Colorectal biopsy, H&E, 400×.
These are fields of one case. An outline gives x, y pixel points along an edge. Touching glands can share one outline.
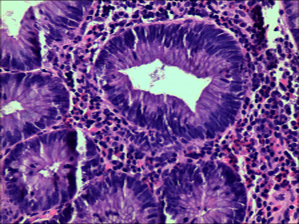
Glands in the picture above:
0,65 14,70 37,68 50,43 78,25 92,0 0,0
66,89 48,76 0,74 0,149 59,118 68,109
74,130 33,137 17,144 5,158 5,192 22,211 46,210 75,193 78,153
158,212 146,185 124,173 112,172 68,205 59,222 158,223
107,41 96,59 103,73 101,86 108,100 135,124 186,138 211,138 233,123 245,91 240,79 244,59 224,30 209,24 196,24 190,30 178,24 135,27
171,170 162,197 176,223 242,222 245,188 228,166 218,160 199,160
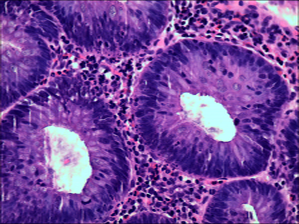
Glands in the picture above:
29,0 0,0 1,107 39,83 50,58 39,36 57,35 52,18
72,70 0,123 0,223 92,220 111,208 127,178 126,148 110,127 107,105
40,0 72,41 88,50 101,44 138,50 142,41 151,39 152,27 165,19 160,0
175,220 161,219 156,214 151,213 148,215 143,214 139,217 134,216 127,223 175,223
175,44 143,75 143,94 135,100 147,145 195,174 249,175 264,169 271,146 260,133 287,93 283,81 236,46 225,51 216,42 185,40 183,50
202,223 298,223 298,205 291,202 284,185 245,180 211,190
296,111 295,118 290,120 285,134 284,151 288,157 286,169 289,178 293,182 294,191 298,192 298,111
This is low-grade intraepithelial neoplasia.